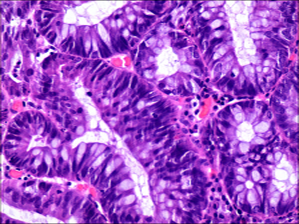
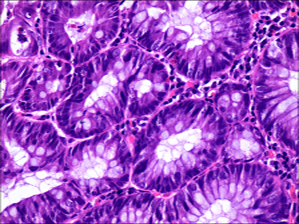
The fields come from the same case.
Endoscopic biopsy of the large bowel, hematoxylin and eosin.
Impression: high-grade intraepithelial neoplasia.